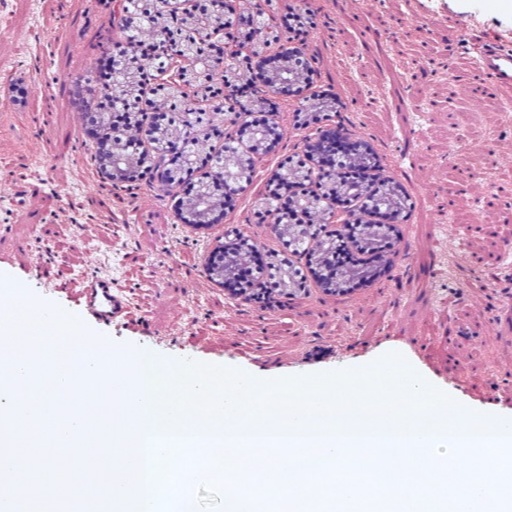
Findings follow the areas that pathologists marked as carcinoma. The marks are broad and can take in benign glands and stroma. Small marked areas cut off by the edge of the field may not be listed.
H&E section of a prostate core biopsy.
Diagnosis: adenocarcinoma of the prostate
Gleason pattern 4: about 10% of the tissue
Gleason pattern 3: under 5% of the tissue